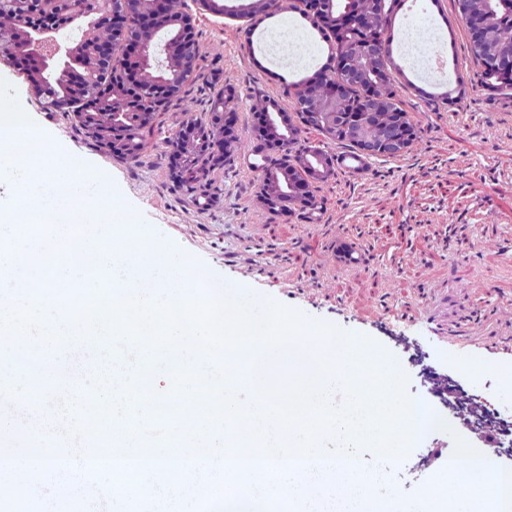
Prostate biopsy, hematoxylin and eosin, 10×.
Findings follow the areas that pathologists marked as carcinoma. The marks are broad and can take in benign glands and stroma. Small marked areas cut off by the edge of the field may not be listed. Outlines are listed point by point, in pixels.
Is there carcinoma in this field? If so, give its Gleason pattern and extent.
Yes: adenocarcinoma, Gleason patterns 4 and 3.
Pattern 4 in about 25% and pattern 3 in about 10% of the tissue.
There is a cribriform component.
Pattern 4:
0,0 1,60 53,112 71,117 95,108 120,62 122,70 132,33 128,1
192,0 193,4 195,6 194,8 195,7 198,12 205,15 209,19 222,25 234,24 237,22 247,20 257,12 266,10 271,3 277,1 277,0
313,0 329,22 335,57 320,84 297,99 305,120 337,143 353,145 363,156 388,152 389,157 420,149 421,126 400,102 385,48 398,0
455,0 476,75 489,97 511,98 511,0
Pattern 3:
129,0 135,12 123,62 128,82 148,97 167,98 181,93 195,77 200,61 191,0
248,90 245,112 256,138 242,159 260,207 290,217 314,213 336,182 375,176 376,167 370,159 327,149 308,135 271,81 260,81